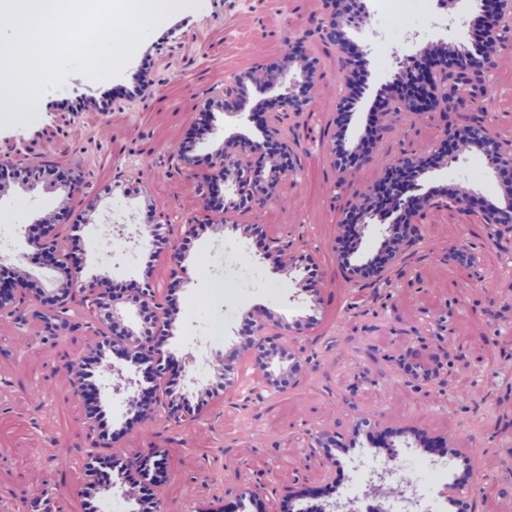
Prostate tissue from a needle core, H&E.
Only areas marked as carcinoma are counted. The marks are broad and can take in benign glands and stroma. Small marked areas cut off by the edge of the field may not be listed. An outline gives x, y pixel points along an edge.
Benign prostatic tissue; no carcinoma.